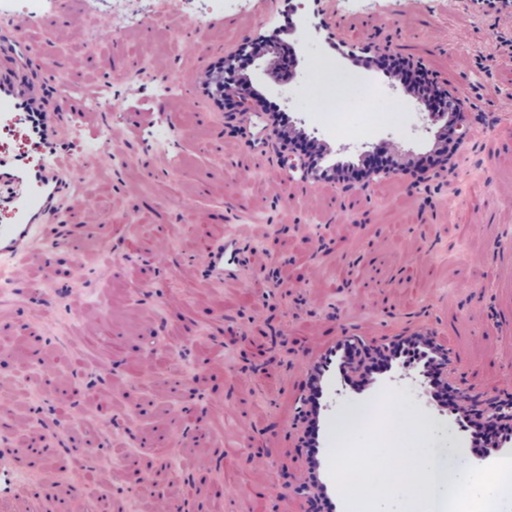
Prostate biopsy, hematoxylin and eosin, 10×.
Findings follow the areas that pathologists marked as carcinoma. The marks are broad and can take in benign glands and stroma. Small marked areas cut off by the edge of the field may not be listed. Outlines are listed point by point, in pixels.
Benign prostatic tissue; no carcinoma.